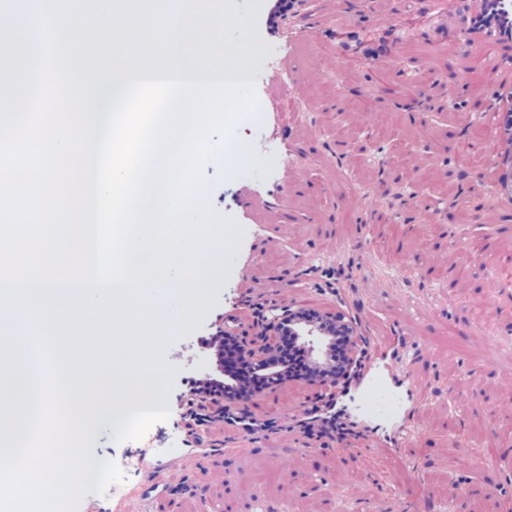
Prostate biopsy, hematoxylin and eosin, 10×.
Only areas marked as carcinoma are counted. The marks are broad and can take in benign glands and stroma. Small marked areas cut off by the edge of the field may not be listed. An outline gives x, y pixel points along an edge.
Benign prostatic tissue; no carcinoma.